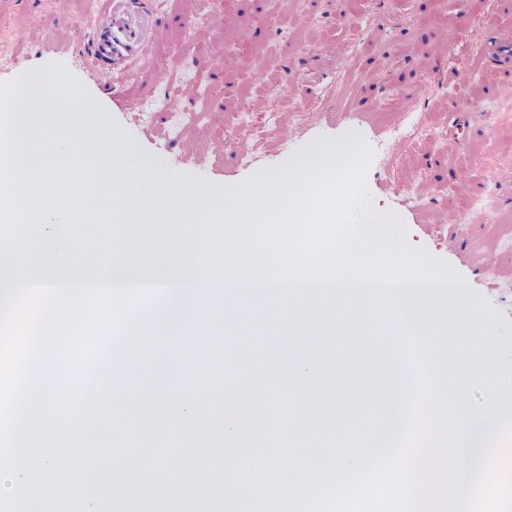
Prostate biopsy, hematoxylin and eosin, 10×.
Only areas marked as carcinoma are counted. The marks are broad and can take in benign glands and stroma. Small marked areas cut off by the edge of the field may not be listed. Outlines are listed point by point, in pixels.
No carcinoma. Benign prostate.